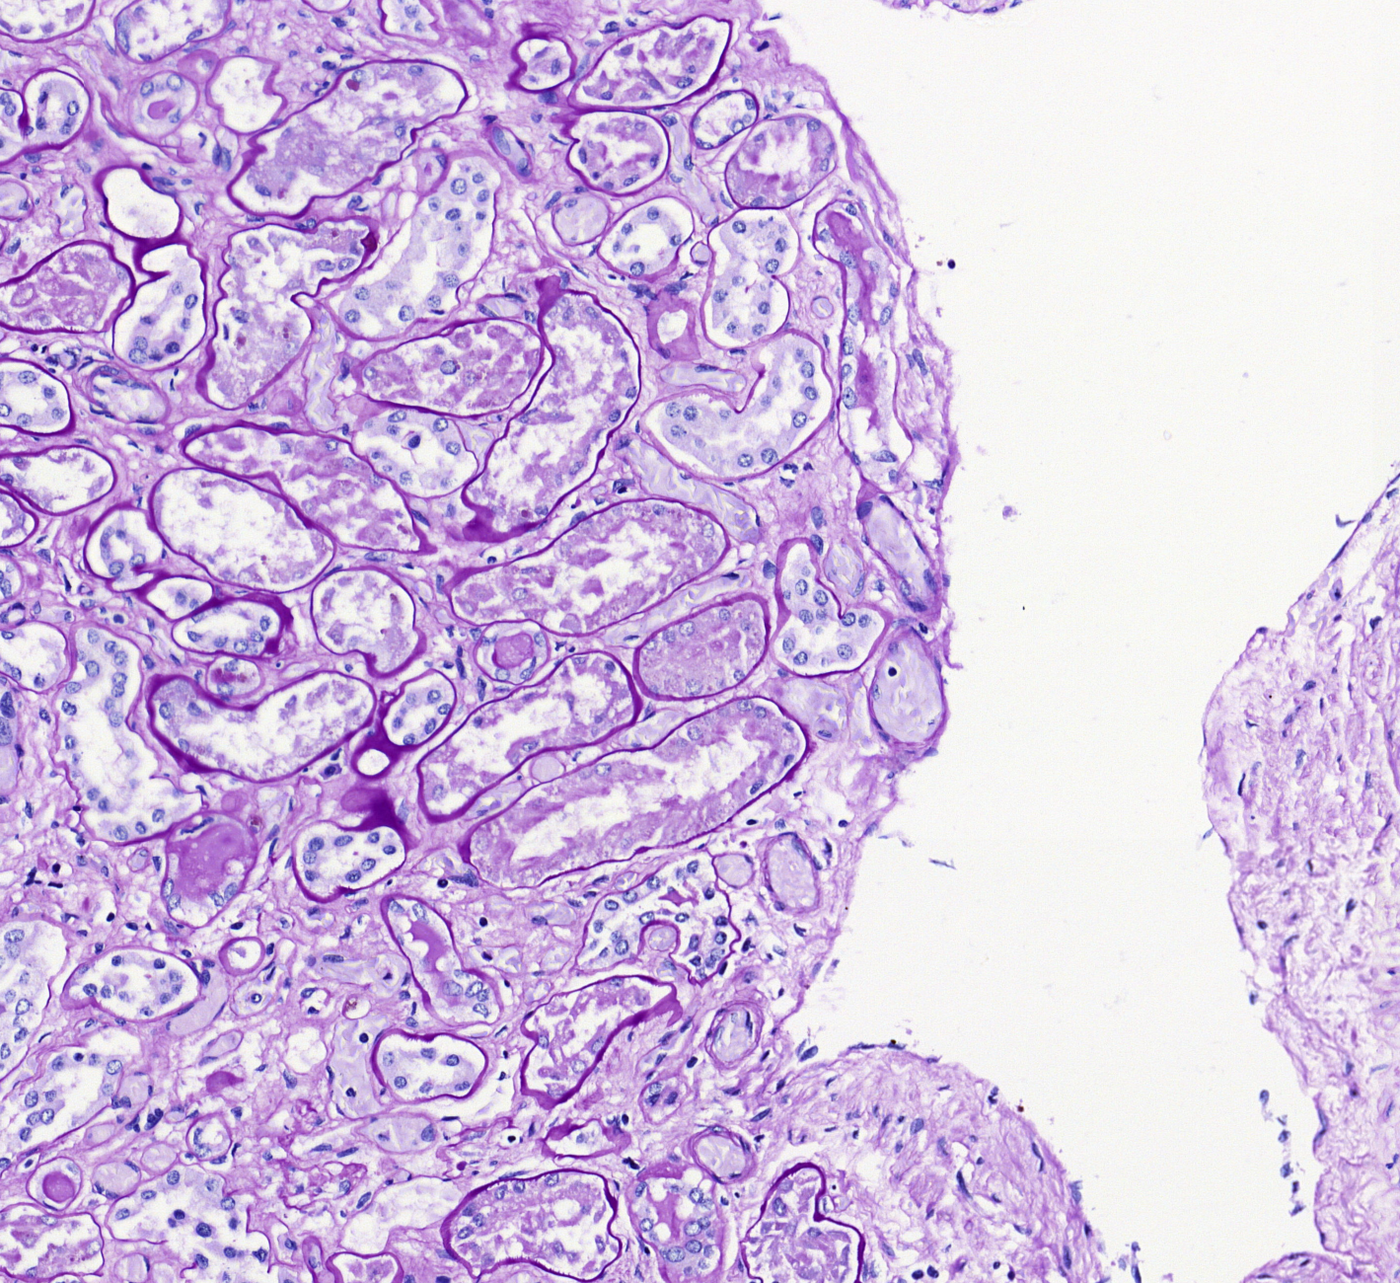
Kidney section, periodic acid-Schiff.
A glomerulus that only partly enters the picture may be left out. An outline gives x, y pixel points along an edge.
No glomeruli in this field.